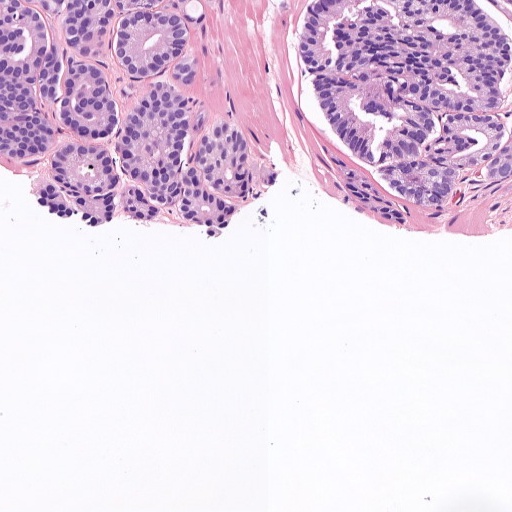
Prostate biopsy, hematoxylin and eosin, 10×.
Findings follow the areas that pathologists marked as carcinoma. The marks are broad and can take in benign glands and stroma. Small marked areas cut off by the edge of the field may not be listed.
Prostatic adenocarcinoma, Gleason pattern 4 in about 40% and pattern 3 in about 5% of the tissue.
Cribriform glands are present.